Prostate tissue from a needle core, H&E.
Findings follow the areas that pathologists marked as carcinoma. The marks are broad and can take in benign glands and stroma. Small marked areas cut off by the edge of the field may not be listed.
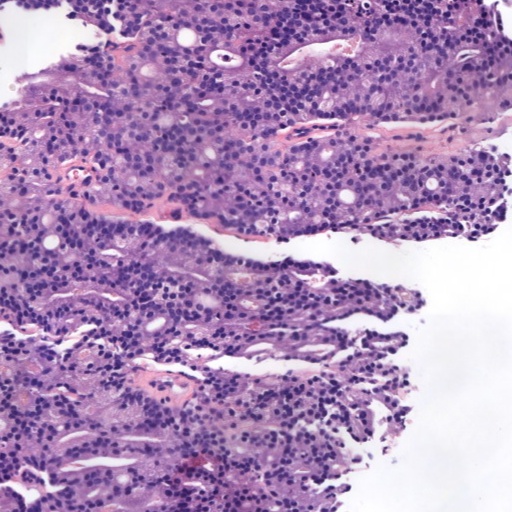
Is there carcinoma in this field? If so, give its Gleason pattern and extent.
Yes: adenocarcinoma of the prostate, Gleason pattern 4.
Pattern 4 in about 75% of the tissue.
There is a cribriform component.